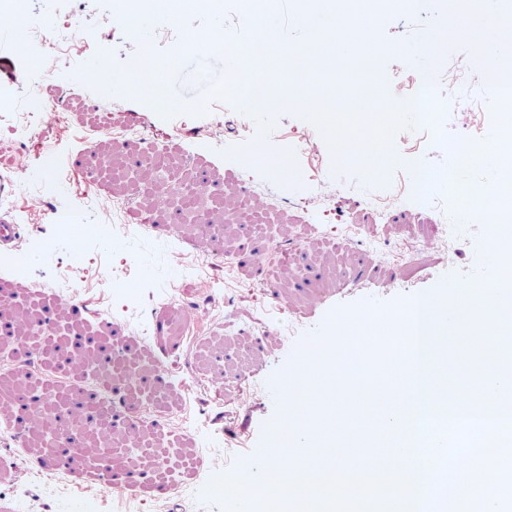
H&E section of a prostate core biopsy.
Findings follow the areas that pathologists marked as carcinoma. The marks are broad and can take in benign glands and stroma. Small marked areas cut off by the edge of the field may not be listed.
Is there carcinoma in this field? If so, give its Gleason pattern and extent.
No carcinoma. Benign prostate.